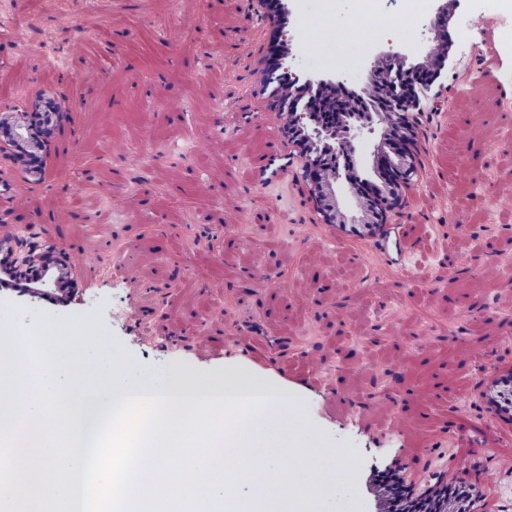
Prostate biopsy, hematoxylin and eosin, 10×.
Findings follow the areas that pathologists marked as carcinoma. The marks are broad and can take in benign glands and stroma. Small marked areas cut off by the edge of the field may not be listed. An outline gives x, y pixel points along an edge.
No carcinoma. Benign prostate.